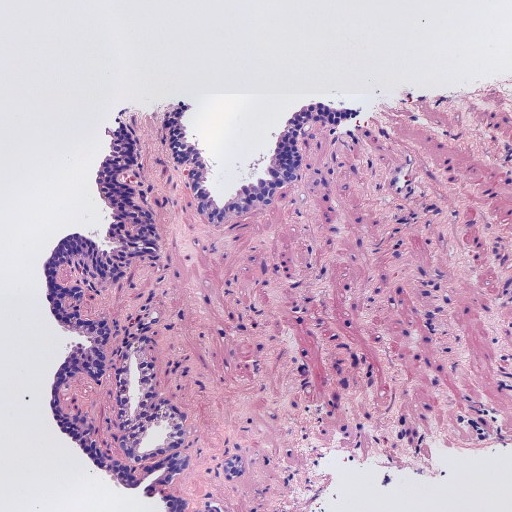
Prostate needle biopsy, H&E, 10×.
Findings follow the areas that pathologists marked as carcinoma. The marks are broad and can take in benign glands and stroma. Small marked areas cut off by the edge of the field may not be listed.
Benign prostatic tissue; no carcinoma.